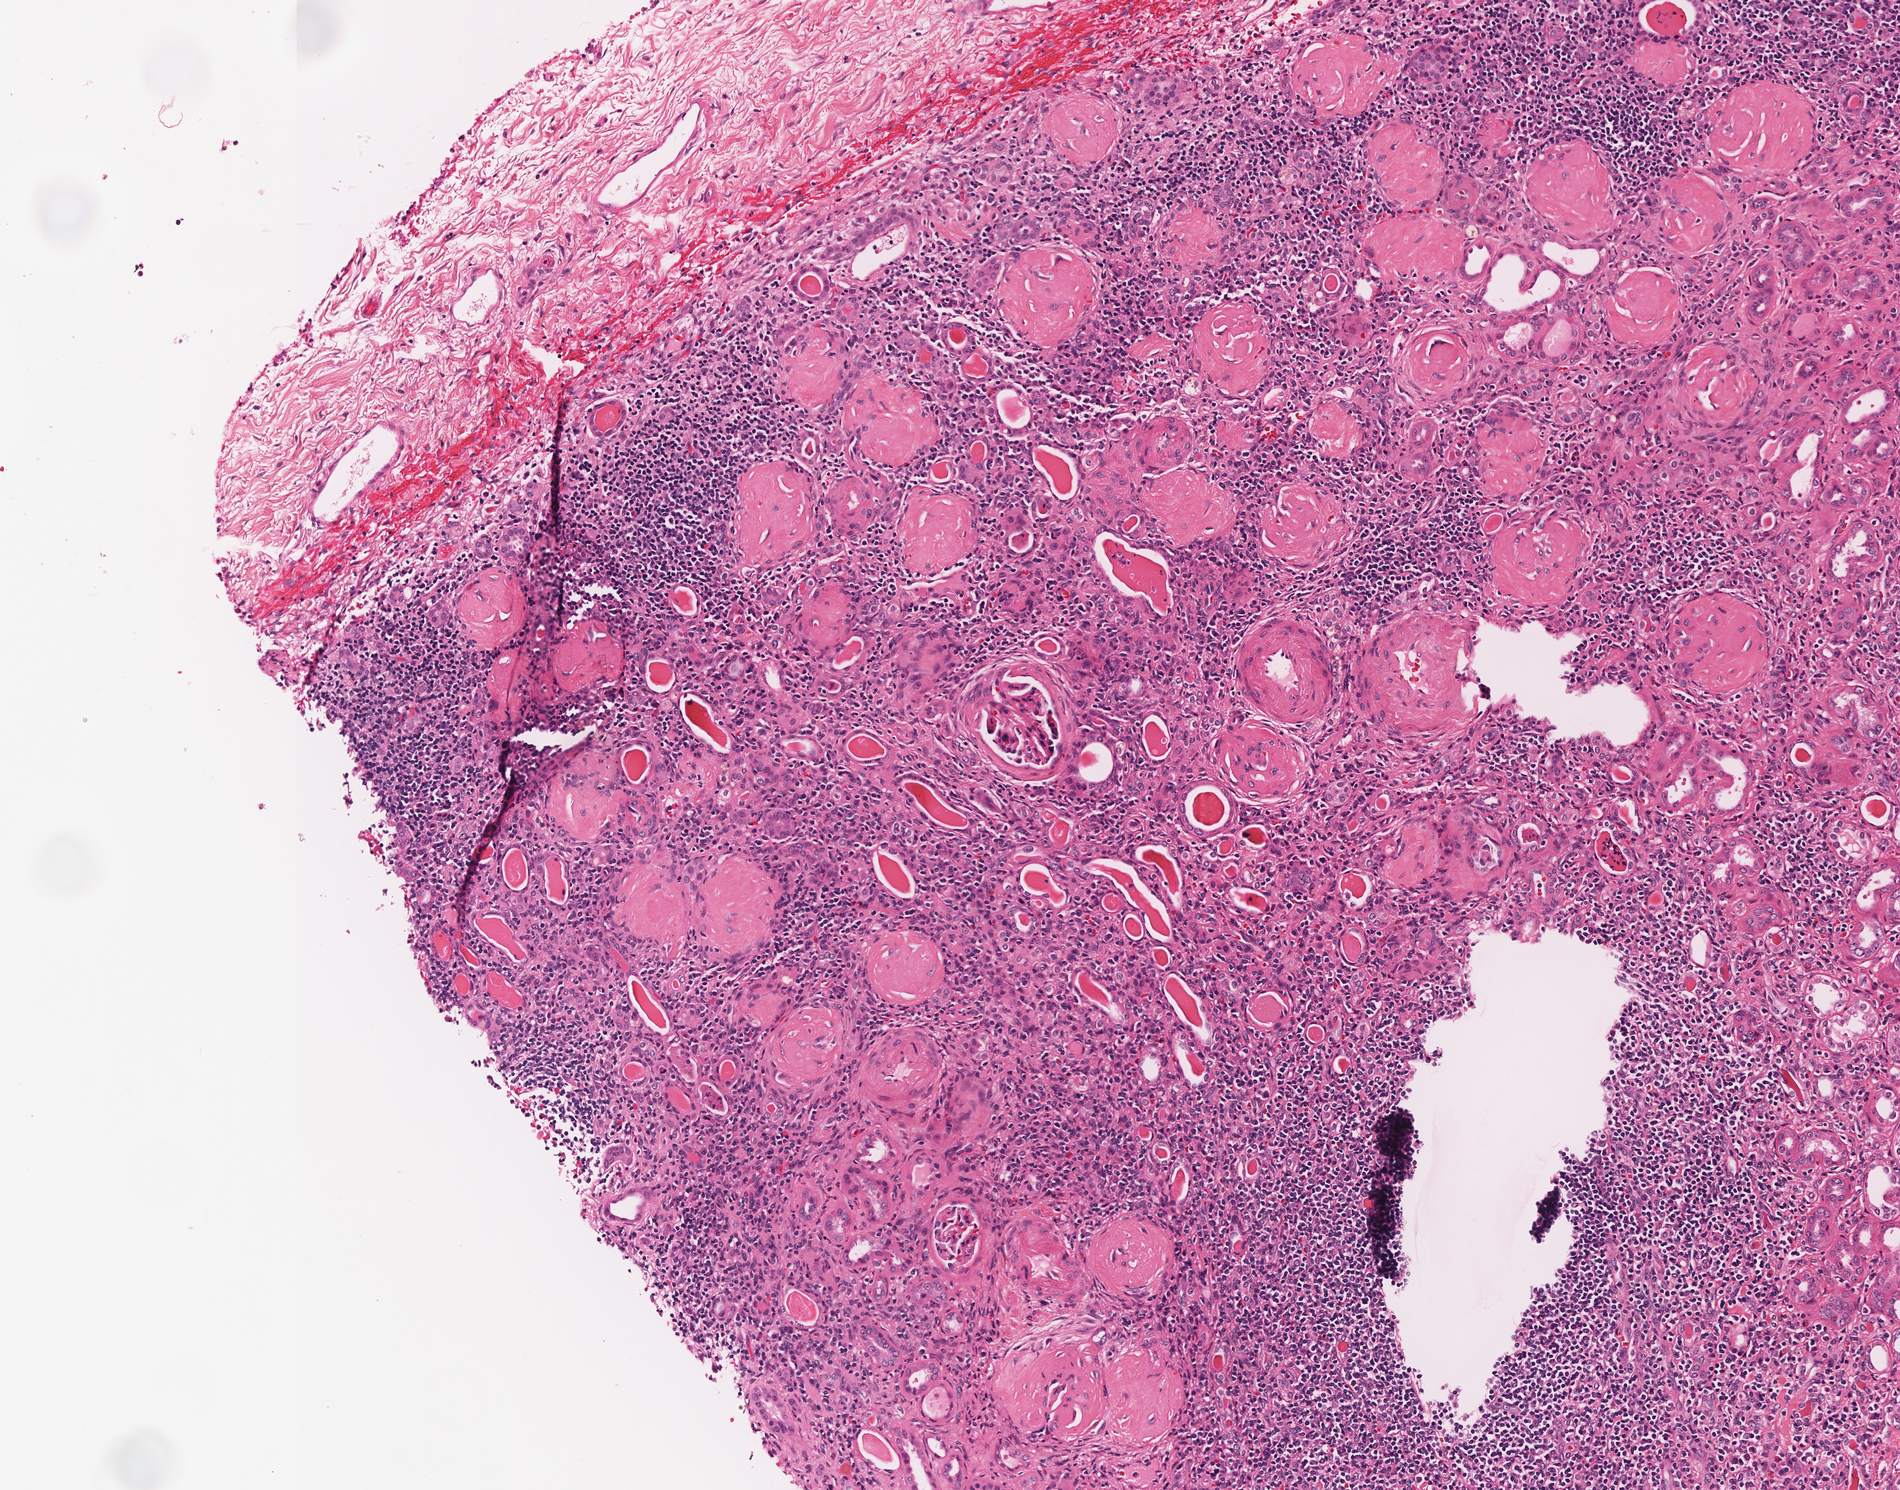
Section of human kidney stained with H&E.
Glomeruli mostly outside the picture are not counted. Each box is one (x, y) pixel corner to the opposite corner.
38 glomeruli: 2 normal and 36 sclerosed, so 95% are sclerosed.
Sclerosed:
- (450, 571) to (528, 654)
- (545, 753) to (618, 839)
- (553, 623) to (631, 693)
- (616, 863) to (689, 953)
- (697, 856) to (783, 951)
- (726, 460) to (824, 569)
- (769, 1008) to (850, 1085)
- (780, 332) to (849, 416)
- (792, 583) to (858, 656)
- (842, 377) to (932, 467)
- (866, 934) to (948, 1007)
- (893, 491) to (983, 577)
- (995, 245) to (1102, 354)
- (1042, 95) to (1122, 172)
- (1086, 1218) to (1185, 1299)
- (1105, 1344) to (1186, 1446)
- (1145, 474) to (1233, 546)
- (1160, 211) to (1227, 275)
- (1189, 297) to (1278, 396)
- (1219, 720) to (1305, 803)
- (1262, 470) to (1353, 569)
- (1293, 34) to (1399, 124)
- (1308, 403) to (1365, 462)
- (1362, 613) to (1477, 731)
- (1368, 213) to (1469, 288)
- (1369, 120) to (1447, 207)
- (1391, 327) to (1477, 406)
- (1473, 415) to (1548, 497)
- (1489, 514) to (1590, 606)
- (1521, 145) to (1617, 238)
- (1599, 259) to (1687, 349)
- (1631, 38) to (1699, 85)
- (1657, 164) to (1729, 254)
- (1671, 592) to (1781, 698)
- (1674, 345) to (1759, 421)
- (1700, 85) to (1822, 174)
Normal:
- (922, 1204) to (984, 1274)
- (961, 660) to (1077, 781)